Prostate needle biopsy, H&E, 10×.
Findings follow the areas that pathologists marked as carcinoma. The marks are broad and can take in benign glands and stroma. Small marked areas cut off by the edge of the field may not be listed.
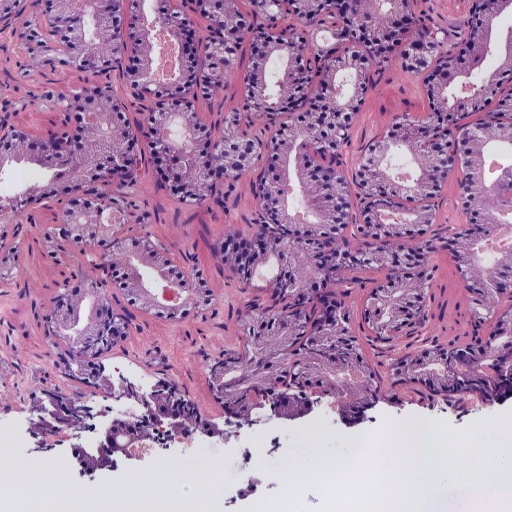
Diagnosis: prostatic adenocarcinoma
Gleason pattern 4: about 85% of the tissue
Cribriform pattern: absent.